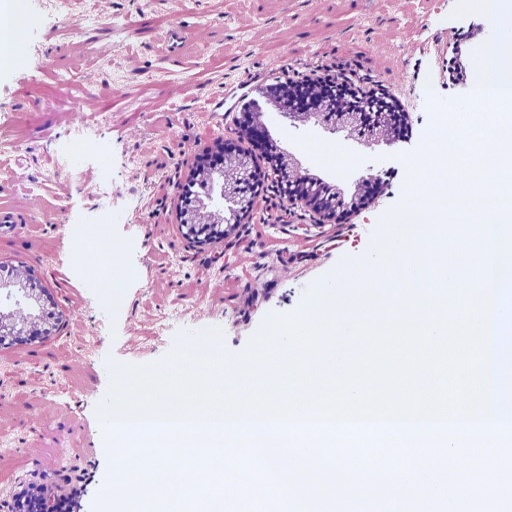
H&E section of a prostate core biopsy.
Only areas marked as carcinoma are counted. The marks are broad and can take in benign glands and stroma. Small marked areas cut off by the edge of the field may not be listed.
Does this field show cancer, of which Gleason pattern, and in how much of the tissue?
No carcinoma. Benign prostate.